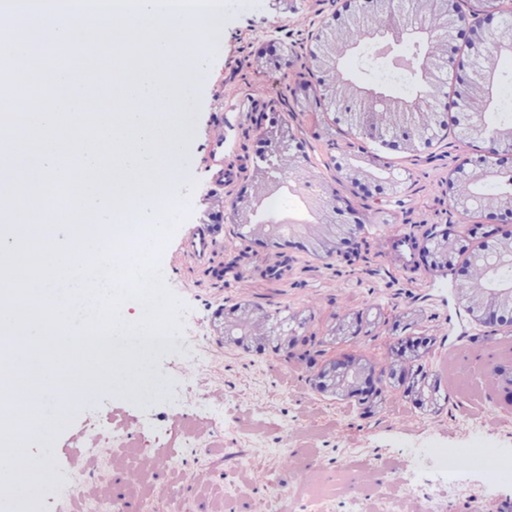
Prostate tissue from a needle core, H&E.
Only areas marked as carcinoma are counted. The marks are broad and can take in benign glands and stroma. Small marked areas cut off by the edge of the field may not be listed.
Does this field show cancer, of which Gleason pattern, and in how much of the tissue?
Yes: adenocarcinoma, Gleason patterns 3 and 4.
Pattern 3 in about 35% and pattern 4 in about 15% of the tissue.